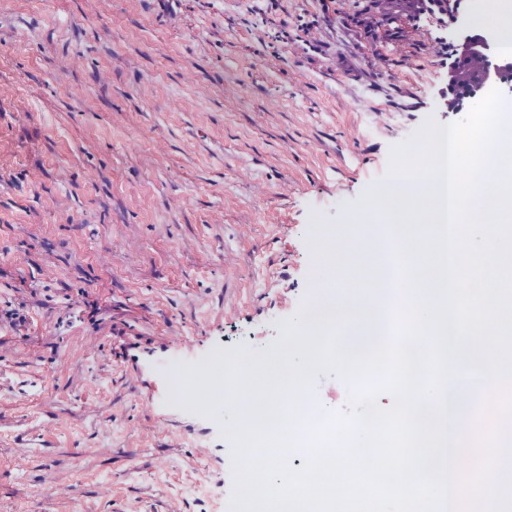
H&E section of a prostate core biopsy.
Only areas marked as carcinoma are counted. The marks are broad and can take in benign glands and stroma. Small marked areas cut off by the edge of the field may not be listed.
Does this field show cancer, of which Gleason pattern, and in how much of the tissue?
Yes: prostatic adenocarcinoma, Gleason pattern 4.
Pattern 4 in under 5% of the tissue.
No cribriform glands.